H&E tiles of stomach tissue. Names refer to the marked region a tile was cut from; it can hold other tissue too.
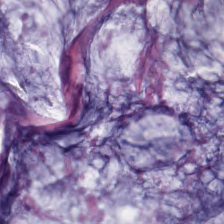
Tissue type: mucin.